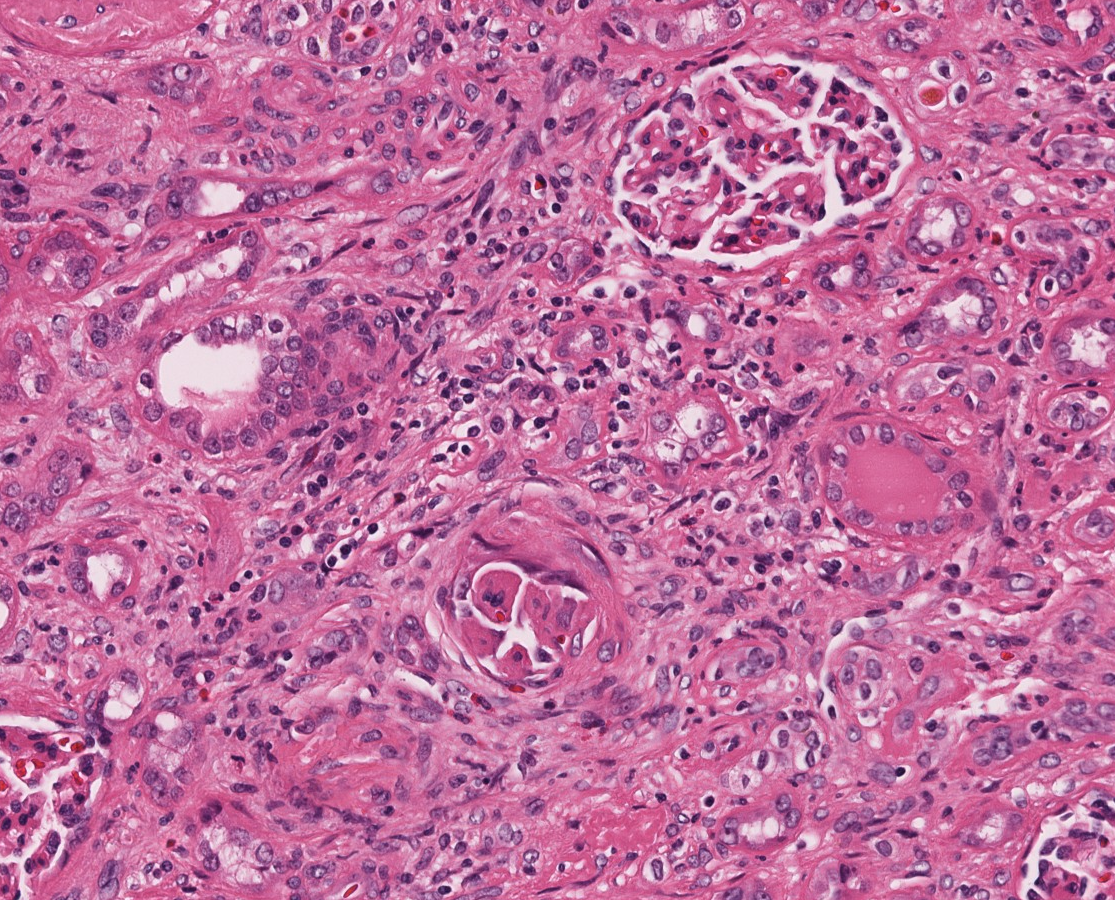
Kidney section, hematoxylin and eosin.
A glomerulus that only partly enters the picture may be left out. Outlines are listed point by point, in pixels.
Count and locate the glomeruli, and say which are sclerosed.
2 glomeruli, none sclerotic.
Non-sclerosed:
- 0,703 0,899 59,899 106,827 108,733 21,700 (cut by the edge)
- 917,177 887,90 802,53 755,51 667,74 595,134 590,228 671,277 768,272 857,251